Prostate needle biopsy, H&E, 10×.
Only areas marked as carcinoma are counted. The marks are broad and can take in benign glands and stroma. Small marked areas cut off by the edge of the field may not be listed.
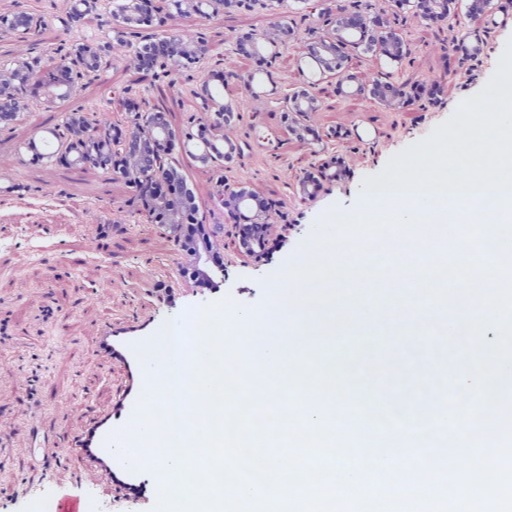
Adenocarcinoma, Gleason pattern 4 in about 50% of the tissue.
Cribriform pattern: absent.